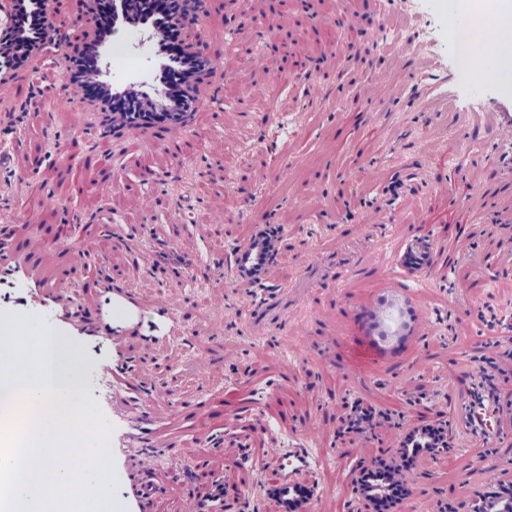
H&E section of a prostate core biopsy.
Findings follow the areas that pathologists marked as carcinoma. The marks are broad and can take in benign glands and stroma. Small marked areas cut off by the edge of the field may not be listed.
Benign prostatic tissue; no carcinoma.